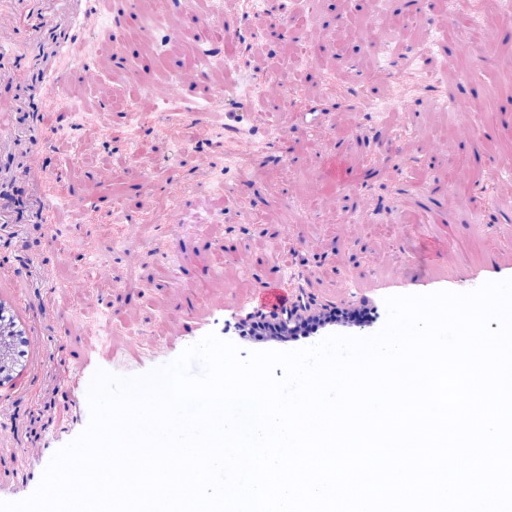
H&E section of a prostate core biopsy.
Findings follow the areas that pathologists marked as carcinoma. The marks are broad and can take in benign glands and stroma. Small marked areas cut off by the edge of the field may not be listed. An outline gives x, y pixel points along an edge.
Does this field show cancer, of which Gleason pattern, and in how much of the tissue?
Yes: prostatic adenocarcinoma, Gleason pattern 3.
Pattern 3 in under 5% of the tissue.
Pattern 3:
0,290 0,397 19,397 48,361 48,343 18,318